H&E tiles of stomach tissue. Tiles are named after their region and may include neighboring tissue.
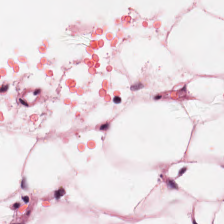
Tissue class: adipose tissue.
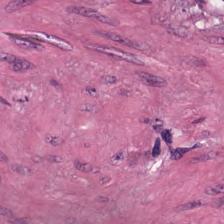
Tissue class: smooth muscle.
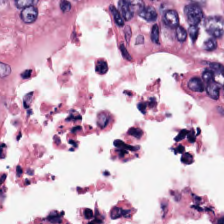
Tissue class: debris.
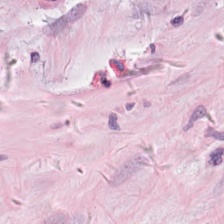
Tissue class: stroma.
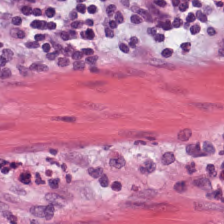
Tissue class: smooth muscle.
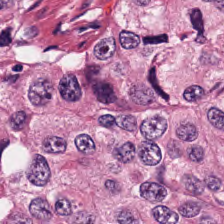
Tissue class: tumor epithelium.
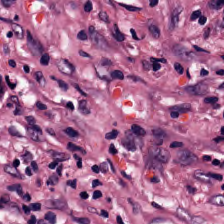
Tissue class: stroma.
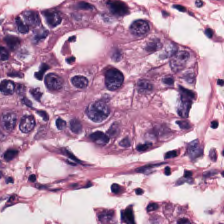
Tissue class: tumor epithelium.